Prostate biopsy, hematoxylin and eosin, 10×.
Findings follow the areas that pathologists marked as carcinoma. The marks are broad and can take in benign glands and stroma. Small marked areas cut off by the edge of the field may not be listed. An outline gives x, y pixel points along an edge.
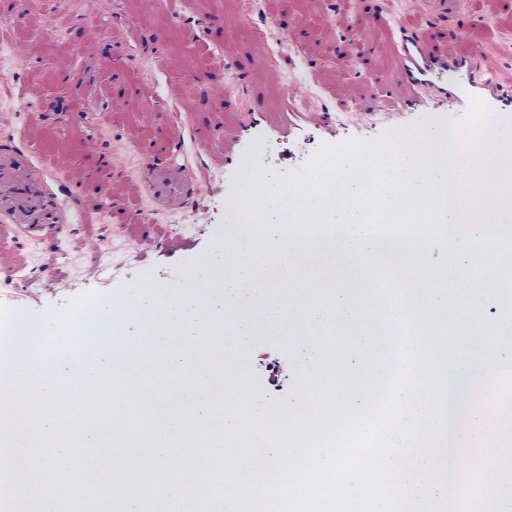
No carcinoma. Benign prostate.